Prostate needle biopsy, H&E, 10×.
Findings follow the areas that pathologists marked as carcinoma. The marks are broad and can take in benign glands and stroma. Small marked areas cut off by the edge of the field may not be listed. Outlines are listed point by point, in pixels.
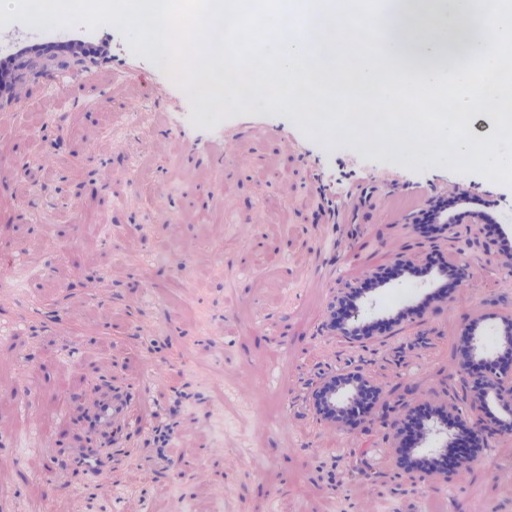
Benign prostatic tissue; no carcinoma.